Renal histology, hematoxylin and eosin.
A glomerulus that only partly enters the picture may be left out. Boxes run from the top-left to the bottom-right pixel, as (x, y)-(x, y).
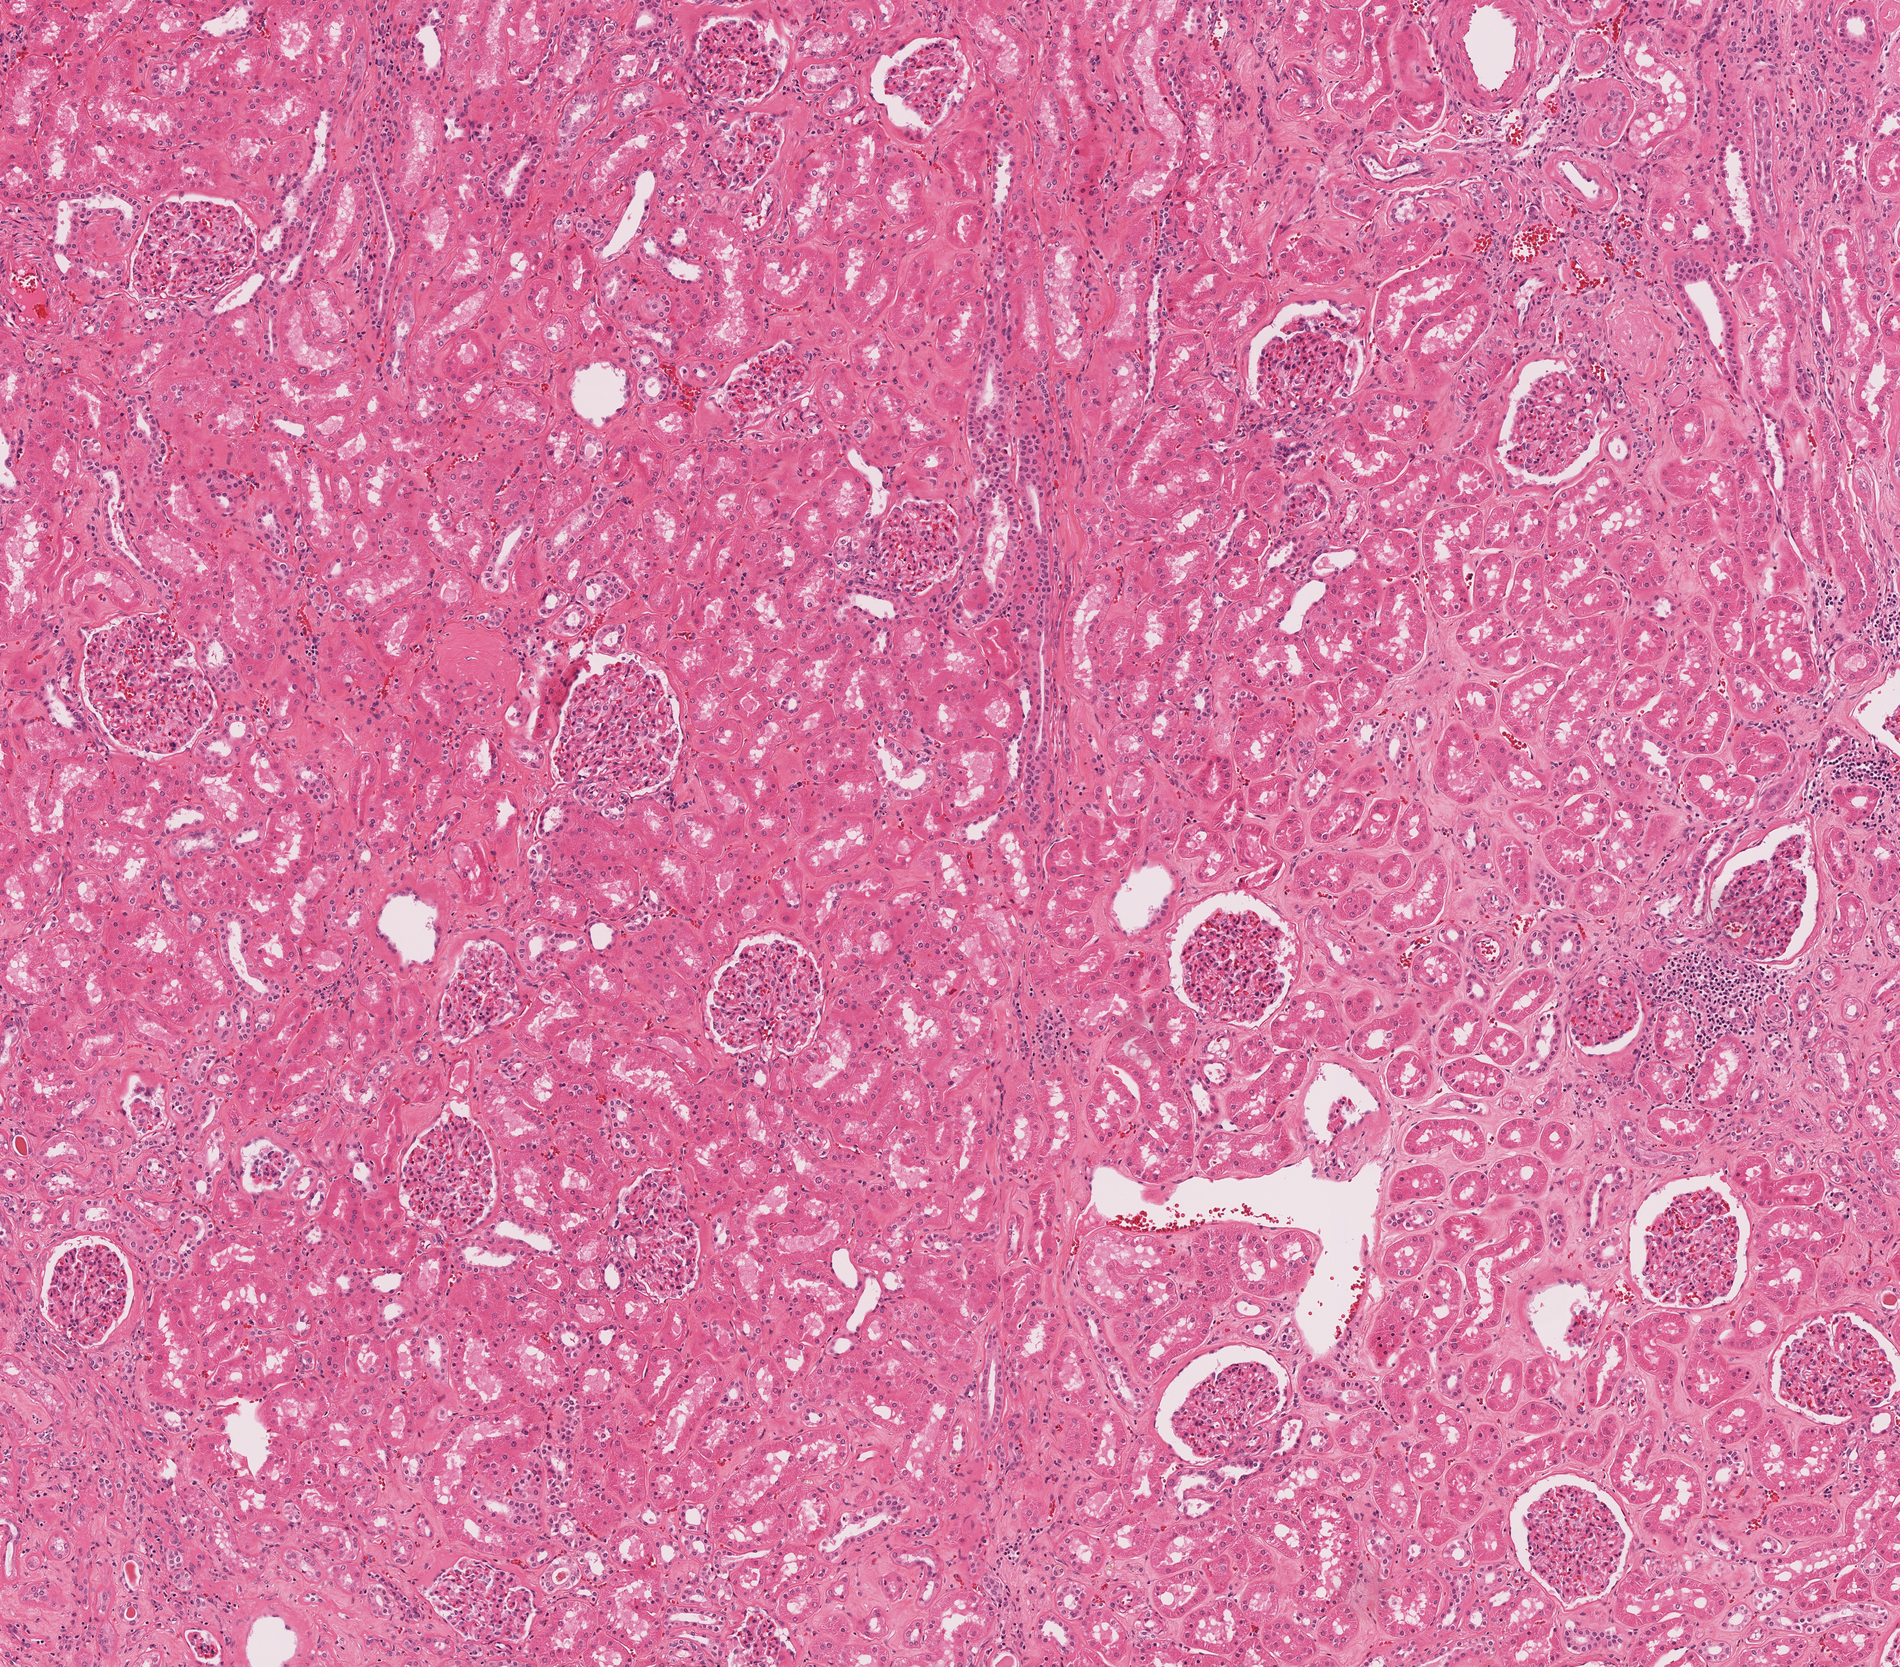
Normal glomerulus: (33, 1226)-(141, 1353)
Normal glomerulus: (76, 608)-(221, 760)
Normal glomerulus: (121, 190)-(265, 316)
Normal glomerulus: (396, 1105)-(502, 1234)
Normal glomerulus: (421, 1558)-(539, 1648)
Normal glomerulus: (433, 936)-(526, 1045)
Normal glomerulus: (548, 646)-(687, 803)
Normal glomerulus: (609, 1168)-(705, 1305)
Normal glomerulus: (680, 7)-(794, 108)
Normal glomerulus: (706, 932)-(832, 1063)
Normal glomerulus: (709, 112)-(782, 188)
Normal glomerulus: (717, 344)-(814, 421)
Normal glomerulus: (864, 33)-(981, 140)
Normal glomerulus: (869, 498)-(966, 594)
Normal glomerulus: (1147, 1342)-(1298, 1465)
Normal glomerulus: (1157, 886)-(1304, 1030)
Normal glomerulus: (1236, 294)-(1376, 429)
Sclerosed glomerulus: (1298, 1055)-(1383, 1151)
Normal glomerulus: (1490, 350)-(1633, 489)
Normal glomerulus: (1502, 1467)-(1636, 1614)
Sclerosed glomerulus: (1526, 1278)-(1609, 1361)
Normal glomerulus: (1566, 983)-(1647, 1059)
Normal glomerulus: (1618, 1167)-(1758, 1317)
Normal glomerulus: (1699, 816)-(1826, 969)
Normal glomerulus: (1767, 1306)-(1899, 1432) (cut by the edge)
25 glomeruli: 23 normal and 2 sclerosed, so 8% are sclerosed.